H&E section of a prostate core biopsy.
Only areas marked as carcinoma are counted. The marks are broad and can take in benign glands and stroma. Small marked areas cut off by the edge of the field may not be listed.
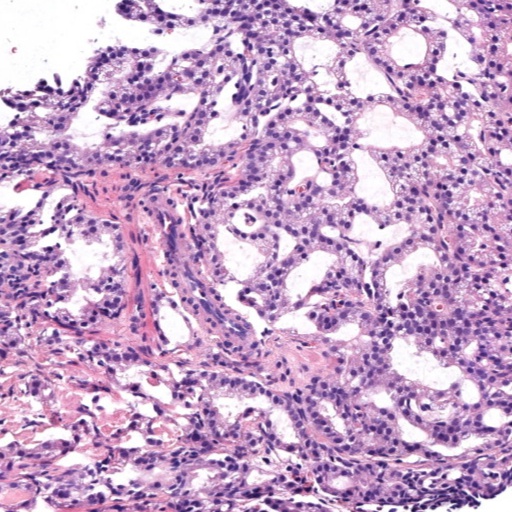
Diagnosis: prostatic adenocarcinoma
Gleason pattern 4: about 50% of the tissue
There is a cribriform component.